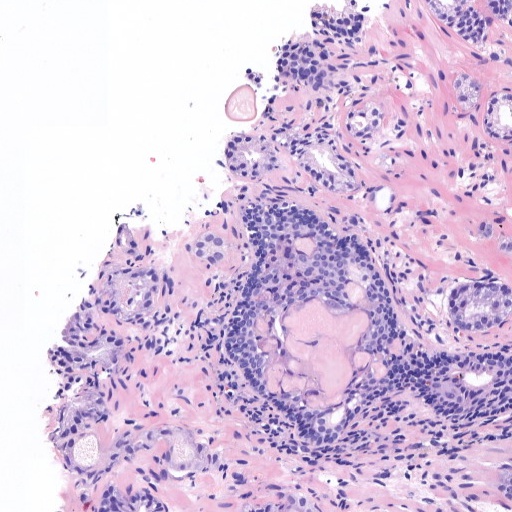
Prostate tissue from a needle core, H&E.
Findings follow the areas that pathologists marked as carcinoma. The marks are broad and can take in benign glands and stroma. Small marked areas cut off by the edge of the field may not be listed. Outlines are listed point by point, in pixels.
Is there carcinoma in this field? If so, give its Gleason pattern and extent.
Yes: adenocarcinoma of the prostate, Gleason pattern 3.
Pattern 3 in about 25% of the tissue.
Pattern 3:
(383, 0) (370, 44) (375, 92) (350, 96) (330, 122) (231, 129) (220, 168) (251, 186) (289, 171) (341, 207) (426, 235) (454, 262) (442, 301) (450, 328) (488, 333) (511, 320) (511, 0)